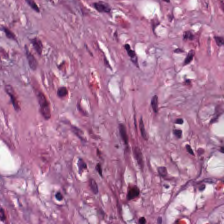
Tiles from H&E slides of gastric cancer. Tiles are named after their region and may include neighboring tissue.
Region of stroma.